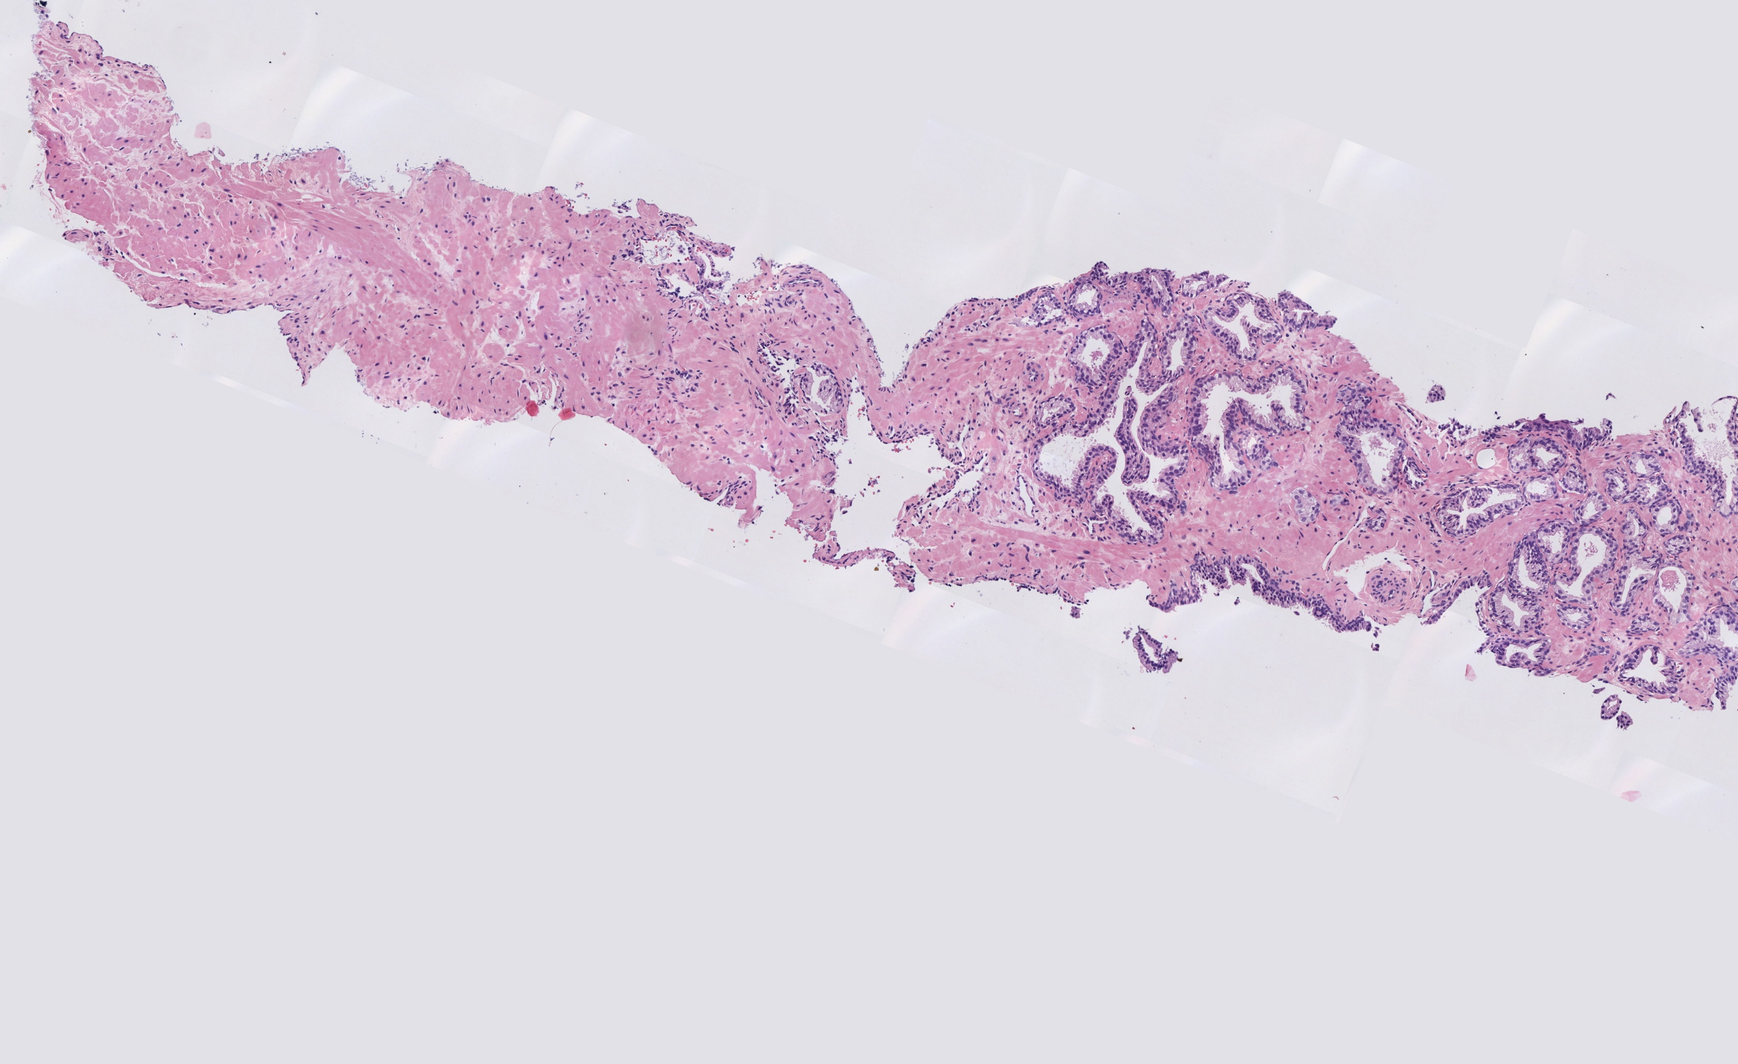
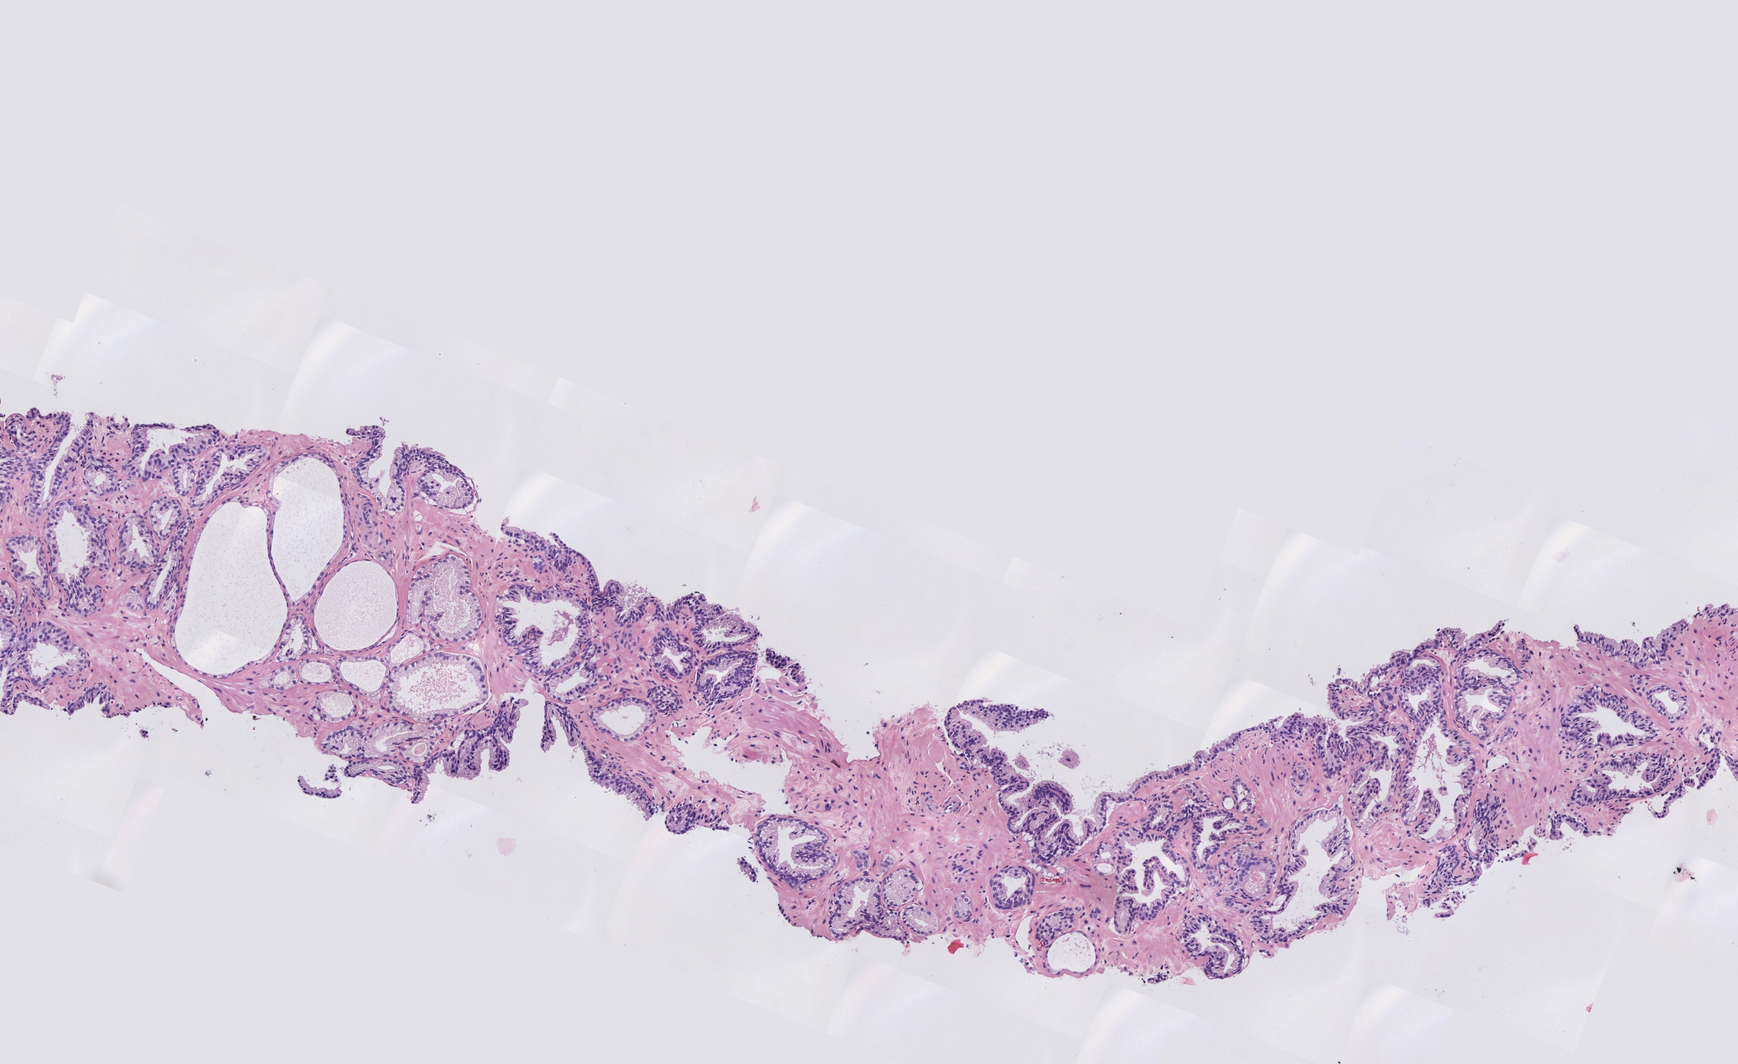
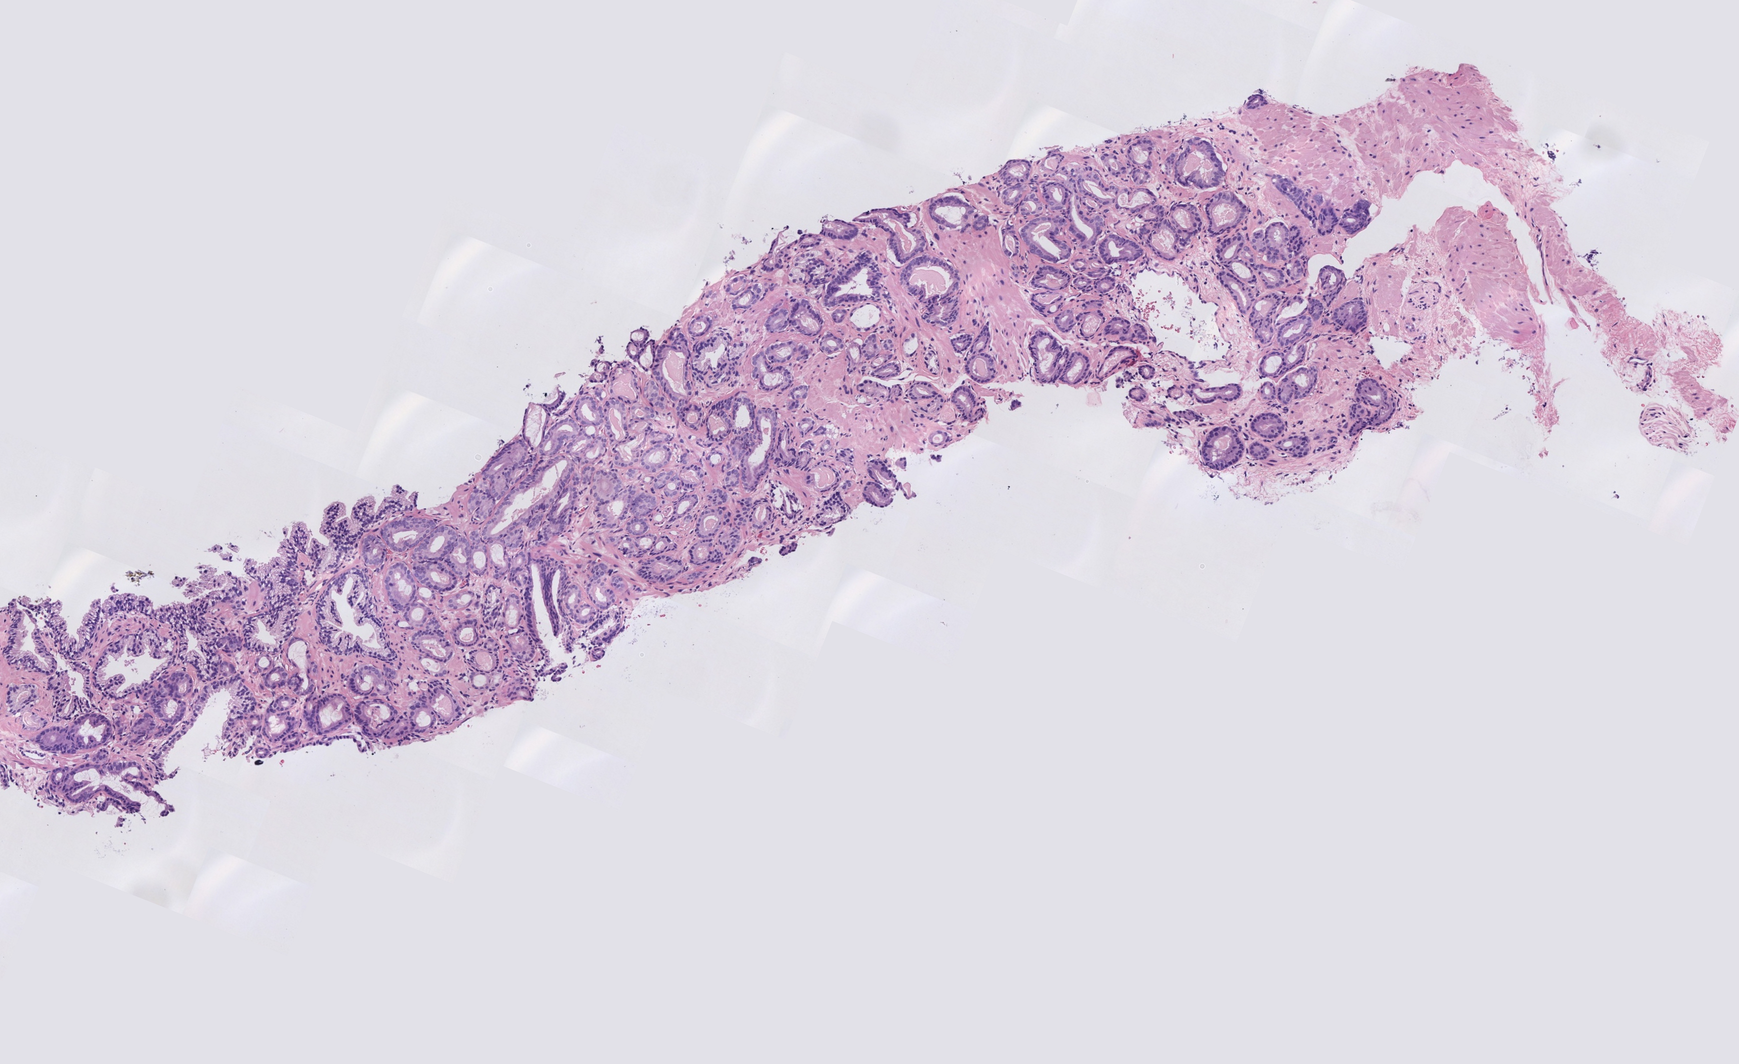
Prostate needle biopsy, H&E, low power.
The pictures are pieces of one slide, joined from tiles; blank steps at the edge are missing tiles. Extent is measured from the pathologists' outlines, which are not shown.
Adenocarcinoma of the prostate. The tumor in these pieces is Gleason pattern 3 and involves about 20% of the tissue.
The biopsy was reported as Gleason score 3+4=7, grade group 2.